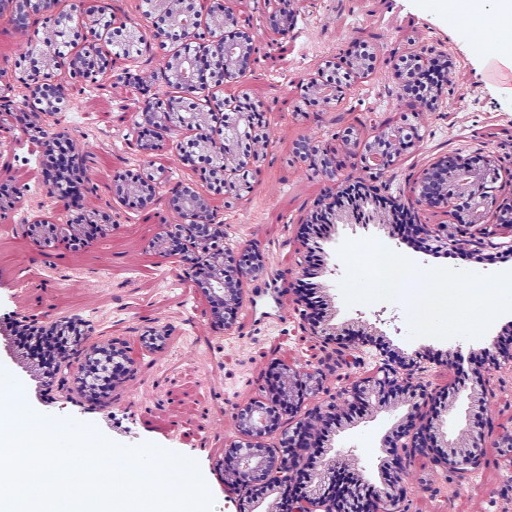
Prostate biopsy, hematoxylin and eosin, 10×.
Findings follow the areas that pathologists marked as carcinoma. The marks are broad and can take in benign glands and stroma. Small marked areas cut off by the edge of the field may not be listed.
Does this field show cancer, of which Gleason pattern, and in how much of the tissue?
Yes: adenocarcinoma, Gleason pattern 4.
Pattern 4 in about 30% of the tissue.